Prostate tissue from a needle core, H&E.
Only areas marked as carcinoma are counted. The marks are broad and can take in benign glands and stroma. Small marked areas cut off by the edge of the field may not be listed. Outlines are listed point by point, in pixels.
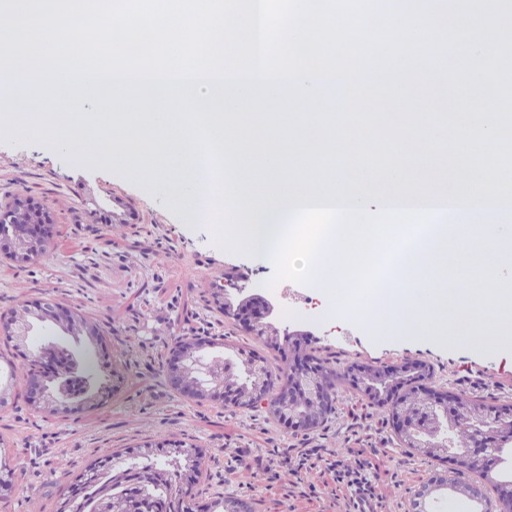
Adenocarcinoma of the prostate, Gleason pattern 3 in about 20% and pattern 4 in about 10% of the tissue.
Pattern 3:
(0, 200) (0, 255) (9, 273) (9, 292) (3, 310) (3, 332) (10, 353) (27, 376) (29, 401) (12, 422) (0, 428) (0, 493) (13, 473) (9, 438) (33, 417) (67, 425) (79, 422) (107, 405) (129, 380) (150, 382) (192, 412) (220, 416) (252, 405) (277, 382) (278, 369) (270, 357) (228, 334) (187, 340) (152, 372) (119, 366) (103, 332) (81, 308) (29, 287) (52, 225) (48, 207) (31, 191) (10, 186)
(405, 498) (405, 507) (408, 511) (430, 511) (430, 505) (436, 504) (440, 500) (441, 493) (451, 493) (476, 506) (476, 511) (492, 511) (489, 497) (475, 483) (468, 479) (450, 477) (439, 471) (432, 471) (423, 477)
Pattern 4:
(252, 511) (238, 494) (202, 493) (203, 476) (212, 459) (212, 449) (197, 437) (188, 436) (139, 437) (100, 452) (62, 483) (48, 511)